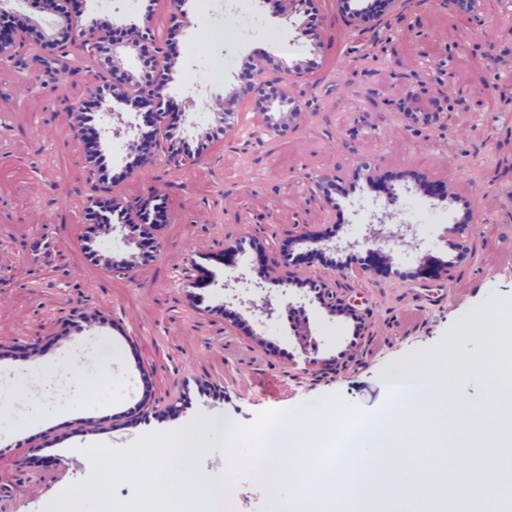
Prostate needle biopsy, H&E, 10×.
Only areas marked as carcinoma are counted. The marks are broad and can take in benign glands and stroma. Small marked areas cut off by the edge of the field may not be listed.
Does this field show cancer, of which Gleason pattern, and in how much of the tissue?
Benign prostatic tissue; no carcinoma.